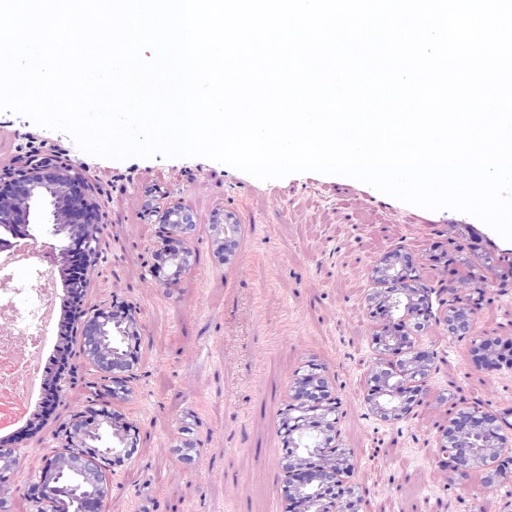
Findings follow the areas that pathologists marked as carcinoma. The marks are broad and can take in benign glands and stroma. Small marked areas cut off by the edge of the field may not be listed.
Prostate needle biopsy, H&E, 10×.
Prostatic adenocarcinoma, Gleason pattern 4 in about 20% and pattern 3 in about 15% of the tissue.
Cribriform pattern: absent.